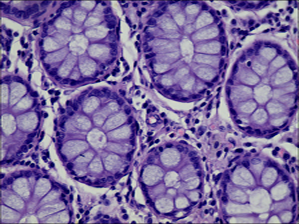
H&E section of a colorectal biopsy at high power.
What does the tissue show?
Normal colorectal mucosa.